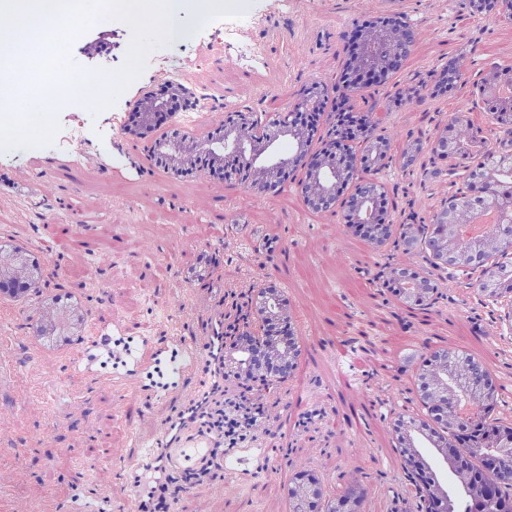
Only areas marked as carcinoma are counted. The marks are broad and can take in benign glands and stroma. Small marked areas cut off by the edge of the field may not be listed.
Prostate needle biopsy, H&E, 10×.
Diagnosis: adenocarcinoma of the prostate
Gleason pattern 3: about 55% of the tissue